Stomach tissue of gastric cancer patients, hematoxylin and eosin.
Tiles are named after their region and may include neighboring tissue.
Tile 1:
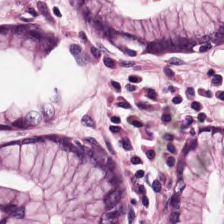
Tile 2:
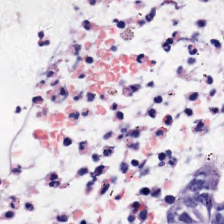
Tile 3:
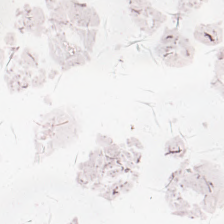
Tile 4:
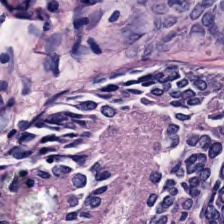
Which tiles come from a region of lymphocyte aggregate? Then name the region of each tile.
None of them.
Tile 1: normal mucosa.
Tile 2: debris.
Tile 3: mucus.
Tile 4: tumor epithelium.